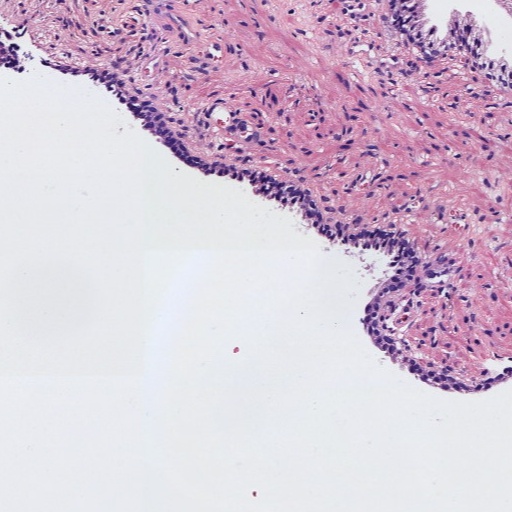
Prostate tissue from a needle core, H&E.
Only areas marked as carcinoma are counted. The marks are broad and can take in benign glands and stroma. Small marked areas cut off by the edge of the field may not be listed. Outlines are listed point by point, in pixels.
No carcinoma. Benign prostate.